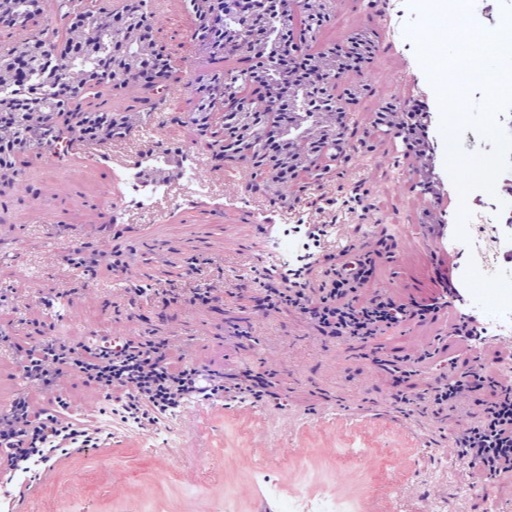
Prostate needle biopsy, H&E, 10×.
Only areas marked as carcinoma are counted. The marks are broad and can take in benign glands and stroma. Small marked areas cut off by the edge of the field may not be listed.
Prostatic adenocarcinoma, Gleason pattern 4 in about 25% of the tissue.